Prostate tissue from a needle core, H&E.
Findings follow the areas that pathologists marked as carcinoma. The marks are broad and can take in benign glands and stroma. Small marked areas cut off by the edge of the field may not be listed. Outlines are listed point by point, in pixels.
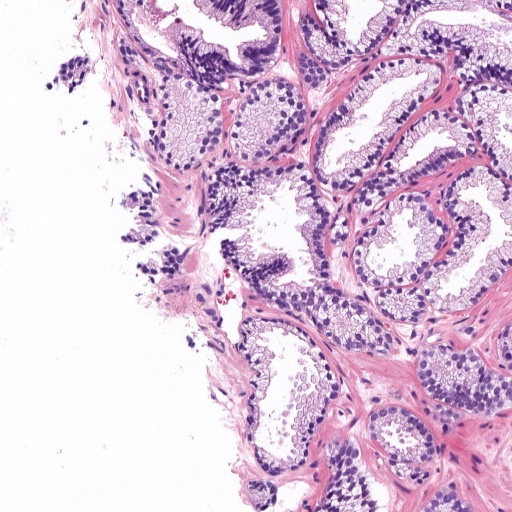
Adenocarcinoma, Gleason pattern 3 in nearly all of the tissue.
Pattern 3:
(77, 0) (42, 86) (103, 77) (140, 162) (117, 201) (133, 295) (211, 352) (243, 511) (511, 511) (511, 0) (376, 0) (359, 31) (351, 0)